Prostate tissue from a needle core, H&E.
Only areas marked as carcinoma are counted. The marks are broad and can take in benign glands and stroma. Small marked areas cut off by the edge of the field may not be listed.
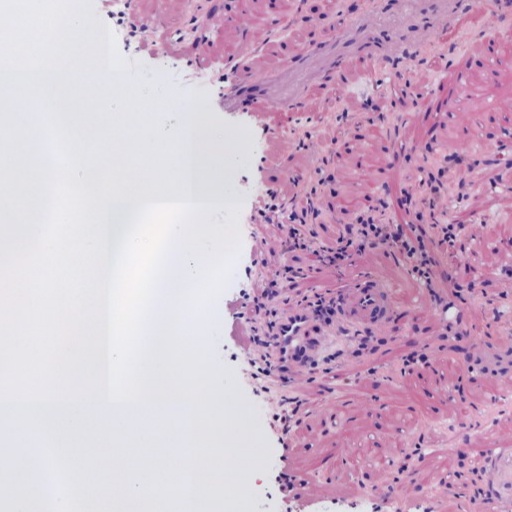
No carcinoma. Benign prostate.